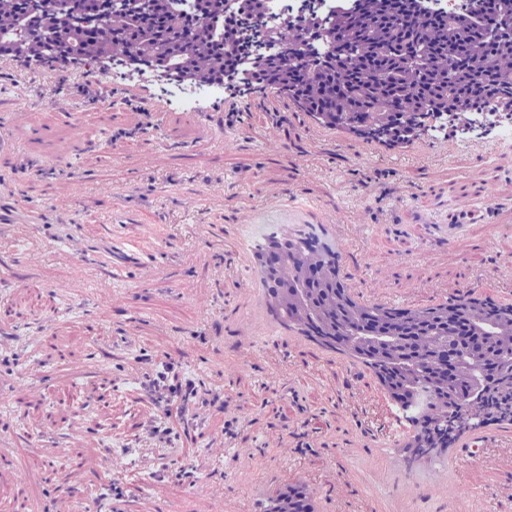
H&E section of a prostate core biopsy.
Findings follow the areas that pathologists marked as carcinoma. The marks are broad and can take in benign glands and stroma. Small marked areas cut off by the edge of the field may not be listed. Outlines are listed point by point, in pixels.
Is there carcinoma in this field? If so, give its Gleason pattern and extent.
Yes: adenocarcinoma, Gleason pattern 4.
Pattern 4 in about 35% of the tissue.
There is a cribriform component.
Pattern 4:
(0, 0) (0, 63) (136, 71) (237, 99) (282, 93) (390, 151) (440, 125) (511, 124) (511, 0) (360, 0) (332, 13) (318, 0)
(264, 218) (231, 298) (269, 344) (286, 344) (356, 386) (408, 467) (409, 484) (436, 511) (470, 511) (427, 483) (426, 465) (440, 464) (468, 438) (511, 433) (511, 293) (464, 285) (378, 307) (353, 282) (351, 194) (316, 193)
(328, 511) (324, 494) (315, 491) (315, 478) (309, 473) (297, 473) (293, 476) (288, 476) (269, 490) (254, 510)